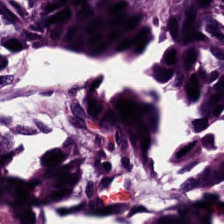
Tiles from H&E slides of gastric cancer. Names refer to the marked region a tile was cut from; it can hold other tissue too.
Tissue class: tumor epithelium.